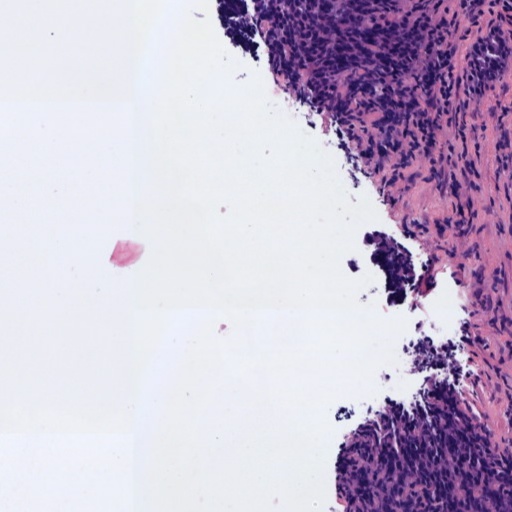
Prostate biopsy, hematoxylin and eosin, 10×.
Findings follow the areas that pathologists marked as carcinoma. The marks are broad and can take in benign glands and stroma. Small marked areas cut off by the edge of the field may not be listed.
Diagnosis: prostatic adenocarcinoma
Gleason pattern 5: about 25% of the tissue